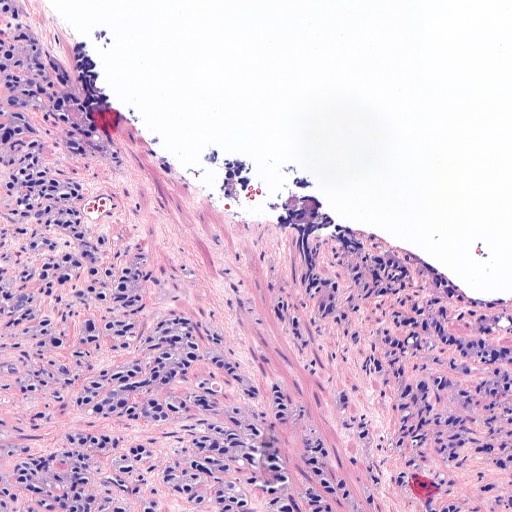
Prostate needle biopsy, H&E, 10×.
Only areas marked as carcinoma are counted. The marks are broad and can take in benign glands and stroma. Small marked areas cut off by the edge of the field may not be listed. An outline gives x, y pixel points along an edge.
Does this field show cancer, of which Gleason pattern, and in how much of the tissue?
Yes: adenocarcinoma of the prostate, Gleason pattern 5.
Pattern 5 in about 60% of the tissue.
Pattern 5:
0,117 0,511 363,511 322,441 281,431 284,384 247,380 143,240 80,213 90,187 48,125
330,238 331,279 315,275 306,309 341,327 355,362 390,392 403,465 439,457 470,479 473,511 511,511 511,341 468,340 409,266